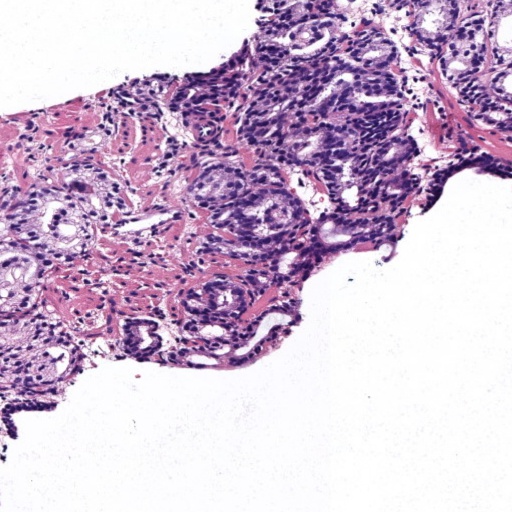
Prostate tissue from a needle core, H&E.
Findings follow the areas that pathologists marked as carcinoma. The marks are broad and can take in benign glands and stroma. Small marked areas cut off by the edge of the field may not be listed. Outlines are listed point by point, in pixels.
Adenocarcinoma, Gleason pattern 4 in about 60% of the tissue.
No cribriform glands.
Pattern 4:
106,124 63,140 59,156 0,212 0,376 30,393 60,388 86,365 56,307 38,301 47,277 93,249 98,226 135,213 117,176 90,160 113,135
511,0 257,0 258,13 274,15 256,39 256,55 266,63 246,87 240,137 255,157 310,169 331,207 353,216 324,212 311,222 273,164 200,166 182,198 210,213 213,231 201,236 193,258 267,265 207,274 180,301 191,317 181,325 190,348 172,349 169,360 232,366 255,358 303,323 298,293 319,264 395,232 391,215 415,188 417,149 407,132 414,115 395,77 402,59 392,27 424,45 466,127 511,130 511,43 501,41